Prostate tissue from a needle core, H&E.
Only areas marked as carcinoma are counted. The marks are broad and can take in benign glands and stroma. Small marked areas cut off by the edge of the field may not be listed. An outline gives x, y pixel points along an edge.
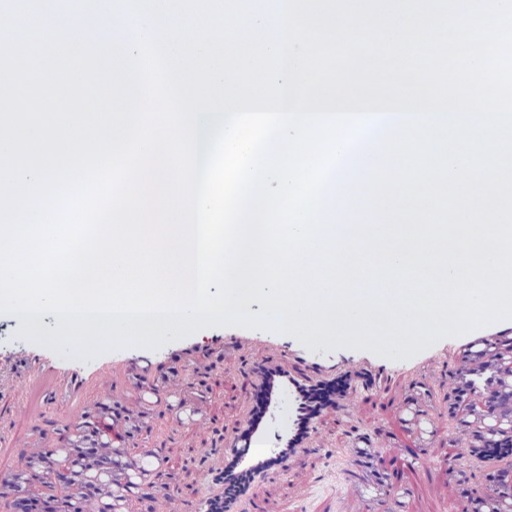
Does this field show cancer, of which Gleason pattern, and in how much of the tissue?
Yes: adenocarcinoma, Gleason pattern 4.
Pattern 4 in about 80% of the tissue.
Cribriform pattern: absent.
Pattern 4:
(268, 349) (217, 337) (160, 359) (119, 361) (102, 393) (70, 405) (62, 385) (33, 390) (44, 367) (33, 351) (0, 358) (0, 424) (12, 451) (0, 471) (0, 511) (204, 511) (213, 497) (202, 491) (205, 475) (261, 392)
(511, 337) (355, 392) (236, 511) (511, 511)